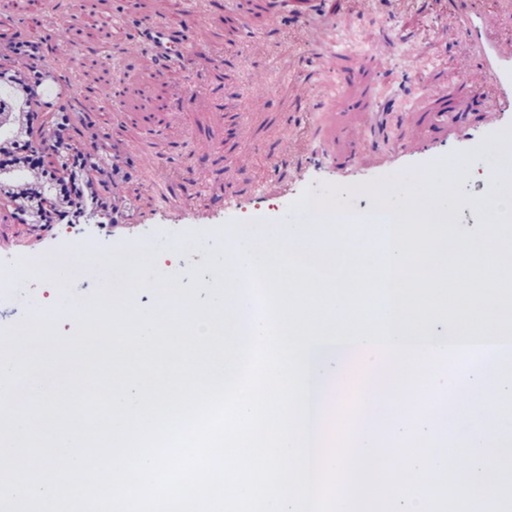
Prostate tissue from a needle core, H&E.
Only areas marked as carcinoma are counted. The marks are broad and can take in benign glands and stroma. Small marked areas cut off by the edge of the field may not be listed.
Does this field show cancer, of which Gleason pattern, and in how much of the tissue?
Yes: adenocarcinoma of the prostate, Gleason pattern 4.
Pattern 4 in about 10% of the tissue.